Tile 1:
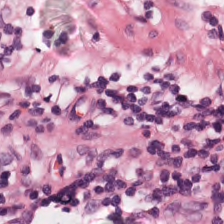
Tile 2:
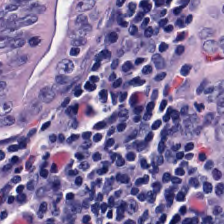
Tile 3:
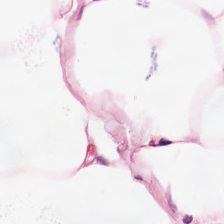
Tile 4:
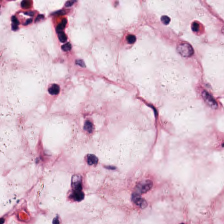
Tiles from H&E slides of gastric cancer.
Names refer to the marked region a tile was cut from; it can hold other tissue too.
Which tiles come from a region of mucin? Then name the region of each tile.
Tile 4.
Tile 1: lymphocyte aggregate.
Tile 2: lymphocyte aggregate.
Tile 3: adipose tissue.
Tile 4: mucin.